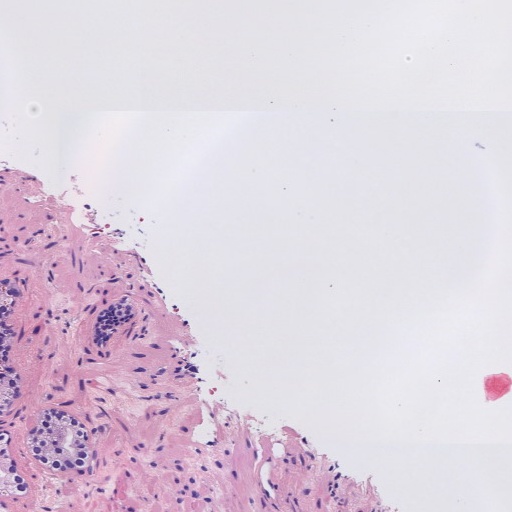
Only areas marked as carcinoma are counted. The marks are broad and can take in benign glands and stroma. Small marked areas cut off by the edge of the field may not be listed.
Prostate biopsy, hematoxylin and eosin, 10×.
No carcinoma. Benign prostate.